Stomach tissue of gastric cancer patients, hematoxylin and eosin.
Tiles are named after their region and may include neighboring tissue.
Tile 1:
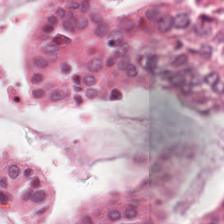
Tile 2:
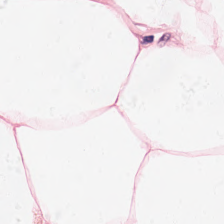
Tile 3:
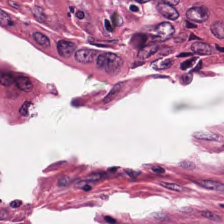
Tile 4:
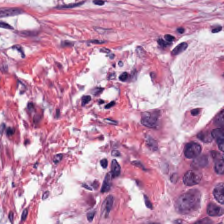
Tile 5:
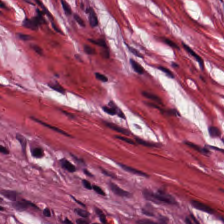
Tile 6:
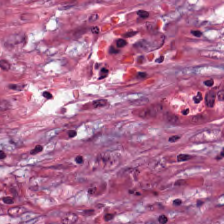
Tile 1: tumor epithelium.
Tile 2: adipose tissue.
Tile 3: tumor epithelium.
Tile 4: stroma.
Tile 5: smooth muscle.
Tile 6: stroma.